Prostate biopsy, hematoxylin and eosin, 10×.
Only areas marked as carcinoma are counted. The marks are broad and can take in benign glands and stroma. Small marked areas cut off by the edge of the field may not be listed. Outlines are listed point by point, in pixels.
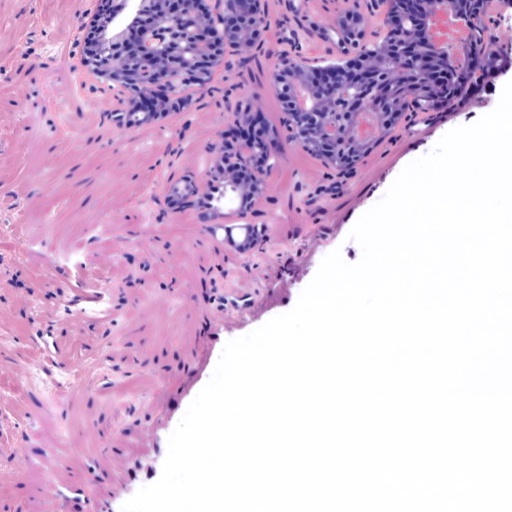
Adenocarcinoma of the prostate, Gleason pattern 4 in about 40% of the tissue.
Pattern 4:
79,58 91,93 127,95 121,139 174,122 218,139 210,162 166,179 163,203 190,210 209,251 254,259 273,242 266,201 287,152 321,164 301,219 332,231 401,128 419,135 498,90 511,40 494,10 511,0 100,0